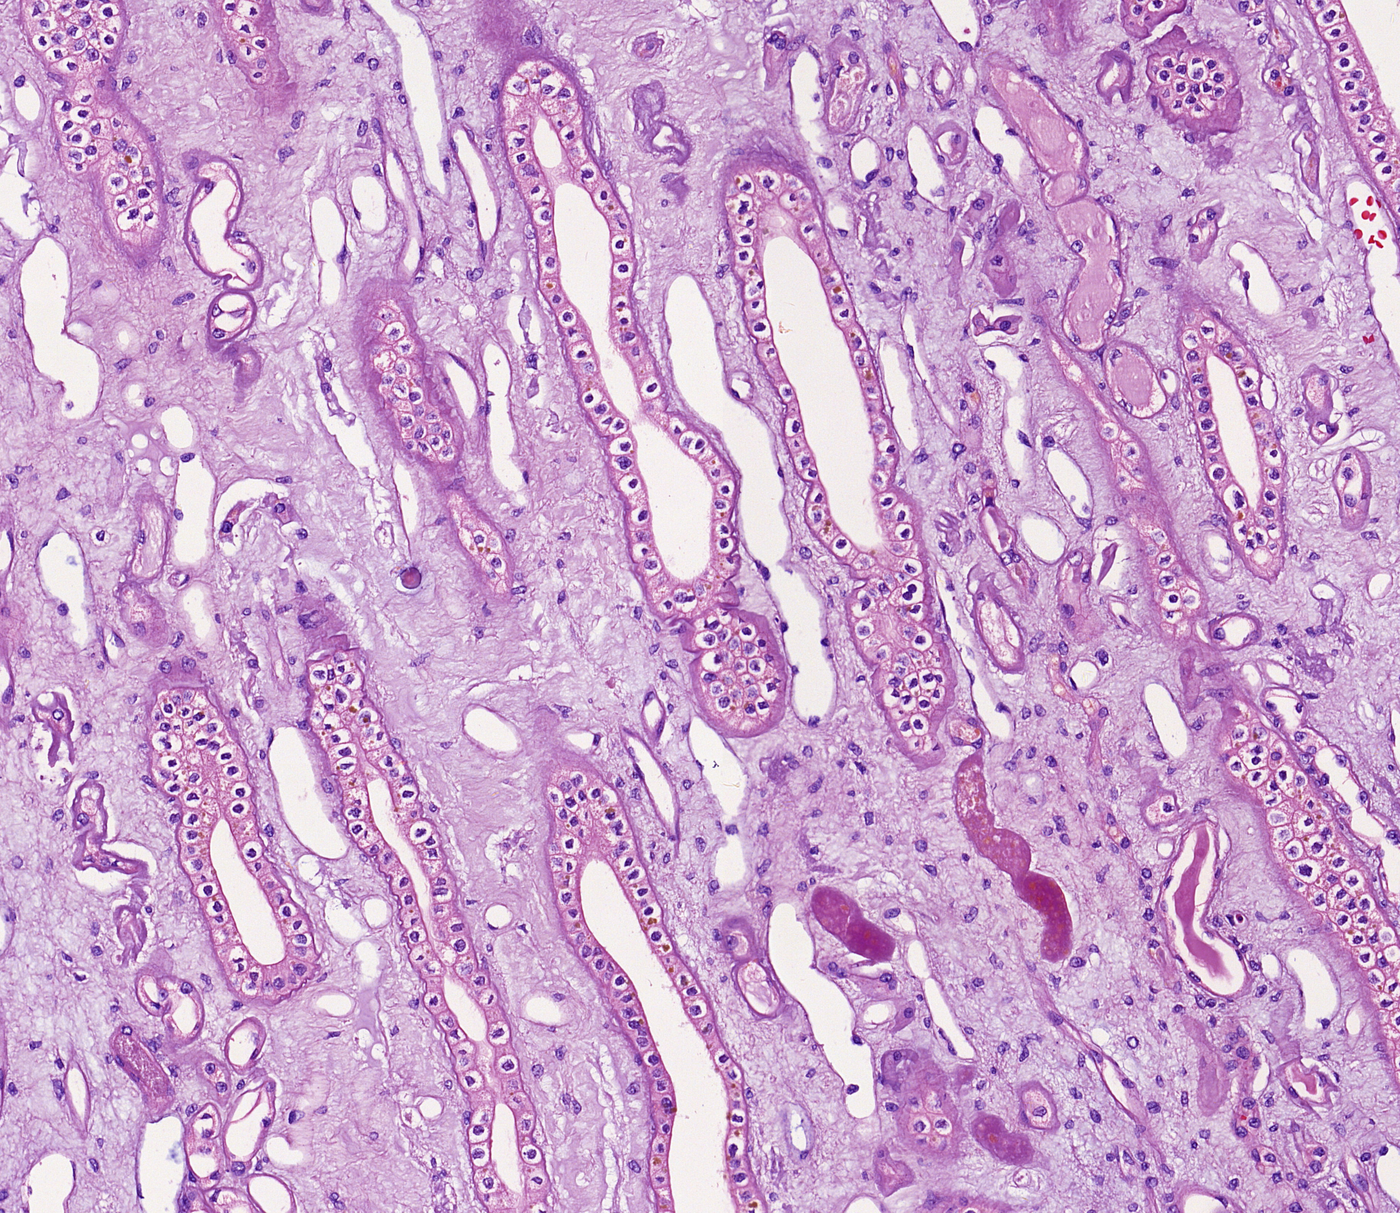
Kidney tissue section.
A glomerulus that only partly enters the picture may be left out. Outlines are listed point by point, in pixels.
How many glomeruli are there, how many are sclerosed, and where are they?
This field holds no glomerulus.